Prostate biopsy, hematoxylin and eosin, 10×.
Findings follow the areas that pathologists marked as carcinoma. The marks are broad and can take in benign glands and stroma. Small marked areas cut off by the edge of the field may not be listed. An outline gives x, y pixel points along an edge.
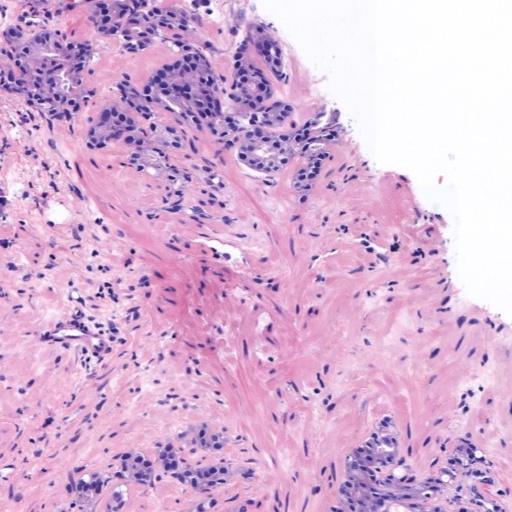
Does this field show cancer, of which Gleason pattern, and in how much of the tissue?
Yes: prostatic adenocarcinoma, Gleason pattern 4.
Pattern 4 in about 35% of the tissue.
Cribriform pattern: absent.
Pattern 4:
18,1 14,19 1,33 0,91 10,100 25,100 52,128 84,122 91,129 85,150 119,146 127,151 111,162 112,172 164,184 162,202 141,209 144,224 182,212 238,229 241,214 231,200 227,176 188,143 189,132 235,143 243,170 267,181 296,162 293,198 311,198 332,158 328,148 342,130 337,116 323,113 306,123 301,108 281,103 294,83 293,68 263,23 239,34 227,80 206,49 203,23 183,6 165,0
274,471 238,431 180,421 69,460 33,511 270,511
320,497 320,511 511,511 500,460 482,431 460,431 437,466 411,472 406,428 392,410 378,410 349,431